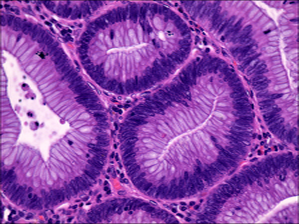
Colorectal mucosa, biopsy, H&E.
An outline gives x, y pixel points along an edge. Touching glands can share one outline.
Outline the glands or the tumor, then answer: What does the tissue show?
Epithelium:
(0, 14) (0, 187) (10, 200) (40, 209) (99, 175) (106, 109) (48, 33)
(43, 0) (49, 10) (73, 19) (84, 16) (90, 9) (96, 9) (101, 4) (101, 0)
(167, 6) (130, 2) (90, 23) (80, 37) (80, 58) (87, 73) (107, 90) (121, 94) (144, 89) (182, 61) (190, 45) (189, 28)
(86, 223) (178, 223) (169, 212) (128, 198) (107, 200) (89, 210)
(220, 58) (194, 61) (120, 124) (122, 160) (136, 187) (153, 196) (188, 196) (244, 158) (252, 104)
(181, 0) (192, 19) (209, 20) (234, 44) (266, 125) (298, 146) (298, 0)
(298, 156) (288, 152) (255, 161) (207, 201) (196, 223) (298, 223)
Low-grade dysplasia (intraepithelial neoplasia).